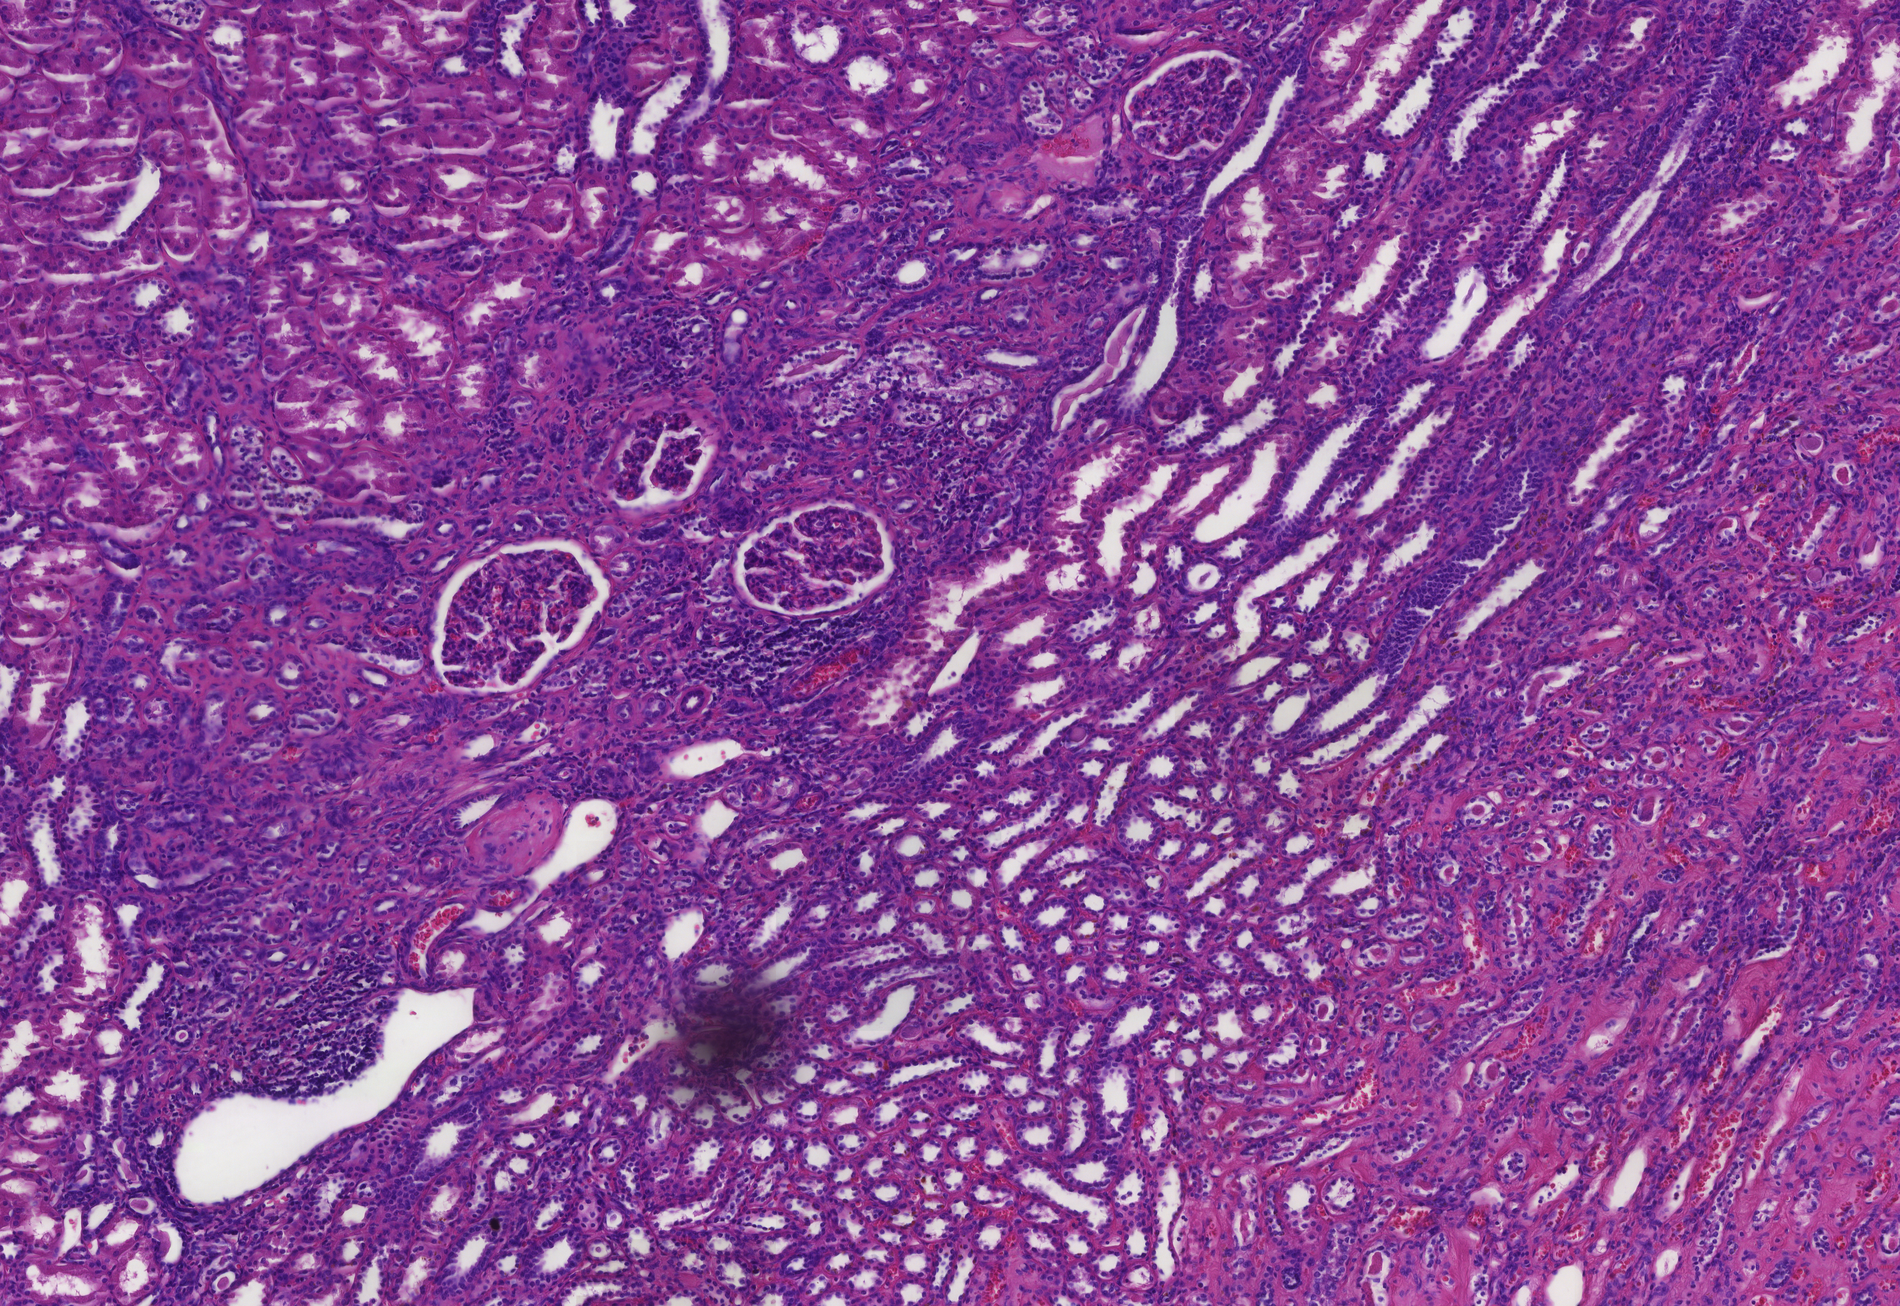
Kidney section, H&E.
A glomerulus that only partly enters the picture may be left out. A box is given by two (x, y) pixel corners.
4 glomeruli, none sclerotic.
Non-sclerosed:
- (431, 534)-(615, 699)
- (597, 399)-(723, 522)
- (731, 501)-(897, 620)
- (1120, 46)-(1259, 156)